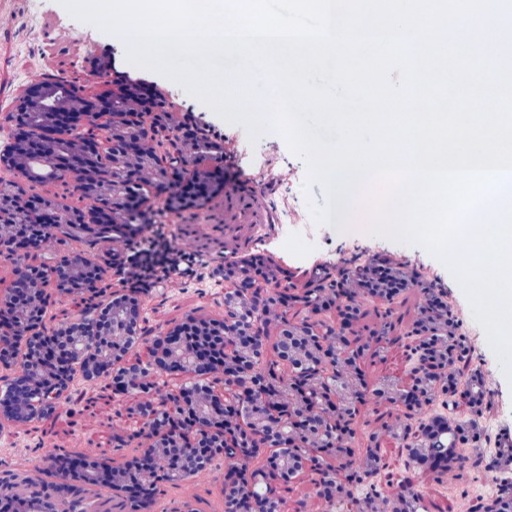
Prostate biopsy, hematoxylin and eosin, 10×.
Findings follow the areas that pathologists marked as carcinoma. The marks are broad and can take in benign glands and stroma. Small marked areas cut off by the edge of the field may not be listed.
Prostatic adenocarcinoma, Gleason pattern 4 in about 70% of the tissue.
Cribriform pattern: absent.